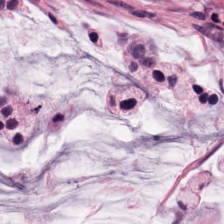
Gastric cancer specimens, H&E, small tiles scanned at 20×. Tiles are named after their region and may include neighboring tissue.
Tissue class: mucin.
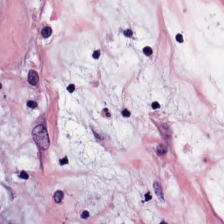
Tissue class: mucin.
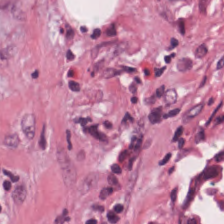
Tissue class: stroma.
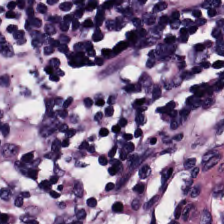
Tissue class: lymphocyte aggregate.
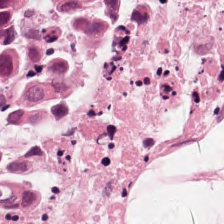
Tissue class: debris.
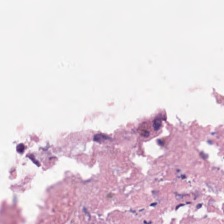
Tissue class: debris.